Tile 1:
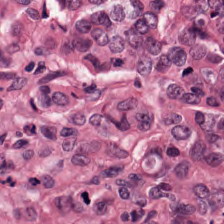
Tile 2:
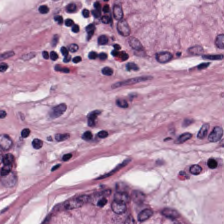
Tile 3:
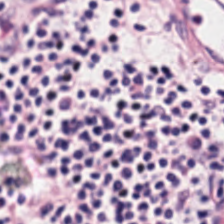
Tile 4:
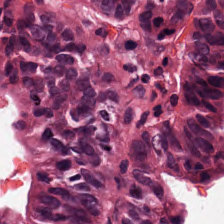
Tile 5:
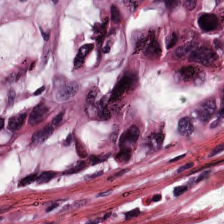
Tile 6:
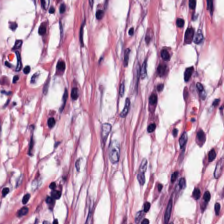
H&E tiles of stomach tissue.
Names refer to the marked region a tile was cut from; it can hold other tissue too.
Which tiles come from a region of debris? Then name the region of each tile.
None of them.
Tile 1: tumor epithelium.
Tile 2: stroma.
Tile 3: lymphocyte aggregate.
Tile 4: tumor epithelium.
Tile 5: tumor epithelium.
Tile 6: stroma.